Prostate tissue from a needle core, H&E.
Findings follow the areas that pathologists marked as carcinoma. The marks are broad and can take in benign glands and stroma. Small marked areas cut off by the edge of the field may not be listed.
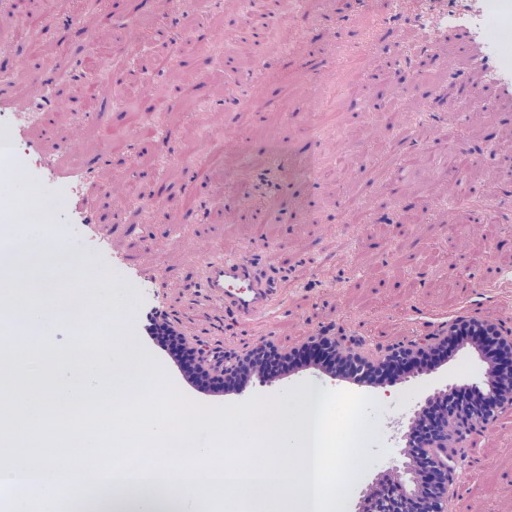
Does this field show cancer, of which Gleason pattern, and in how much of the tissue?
Benign prostatic tissue; no carcinoma.